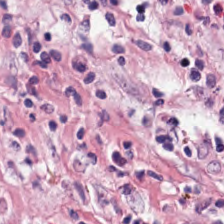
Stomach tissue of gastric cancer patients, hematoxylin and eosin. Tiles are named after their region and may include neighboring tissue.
Tissue class: stroma.
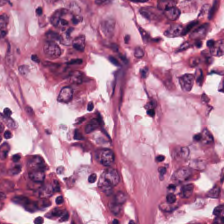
Tissue class: tumor epithelium.
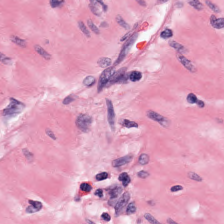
Tissue class: muscle.
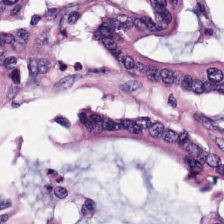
Tissue class: tumor epithelium.
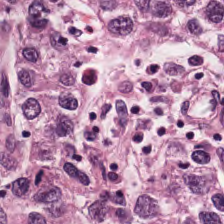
Tissue class: tumor epithelium.
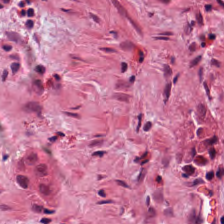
Tissue class: stroma.
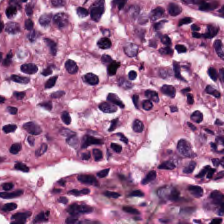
Tissue class: tumor epithelium.
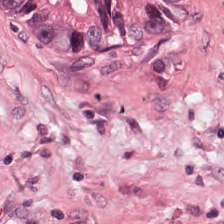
Tissue class: stroma.